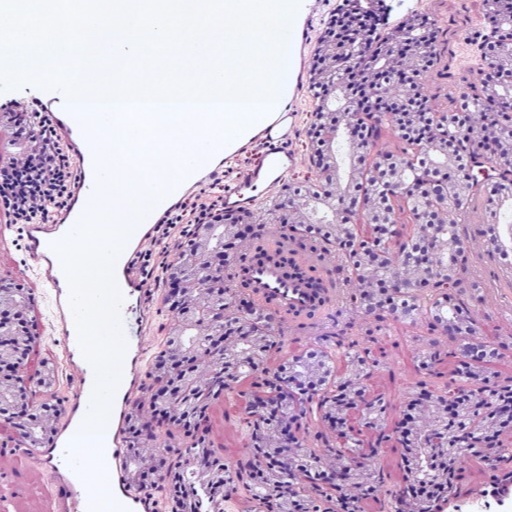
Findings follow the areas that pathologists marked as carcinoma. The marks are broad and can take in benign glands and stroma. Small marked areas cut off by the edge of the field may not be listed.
Prostate needle biopsy, H&E, 10×.
Adenocarcinoma, Gleason pattern 4 in about 80% of the tissue.
No cribriform glands.